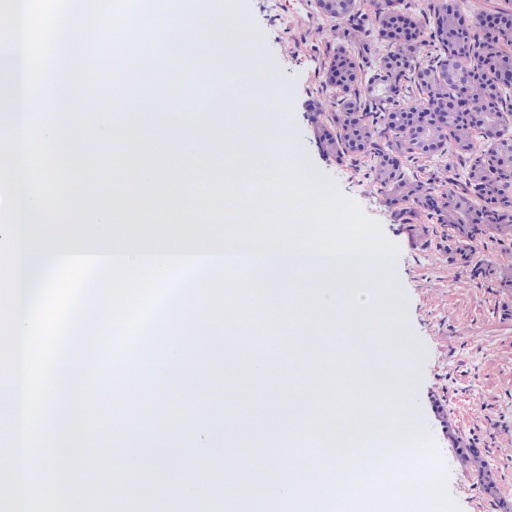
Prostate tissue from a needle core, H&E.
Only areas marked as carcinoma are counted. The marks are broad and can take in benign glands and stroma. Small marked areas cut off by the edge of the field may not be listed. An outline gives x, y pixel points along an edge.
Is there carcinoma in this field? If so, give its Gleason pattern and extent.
Yes: adenocarcinoma, Gleason pattern 4.
Pattern 4 in about 75% of the tissue.
No cribriform glands.
Pattern 4:
(276, 0) (295, 50) (325, 70) (333, 141) (359, 156) (412, 243) (460, 269) (502, 327) (502, 385) (453, 366) (438, 375) (435, 401) (511, 511) (511, 0)